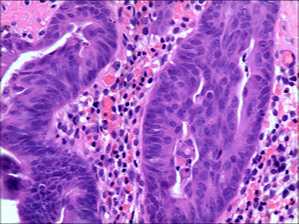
Colorectal biopsy, H&E, 400×.
The findings are those of high-grade intraepithelial neoplasia.